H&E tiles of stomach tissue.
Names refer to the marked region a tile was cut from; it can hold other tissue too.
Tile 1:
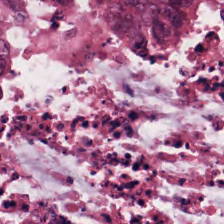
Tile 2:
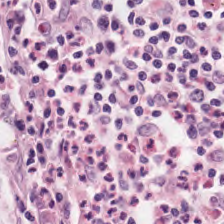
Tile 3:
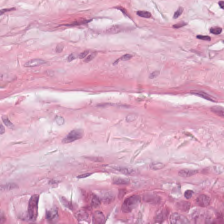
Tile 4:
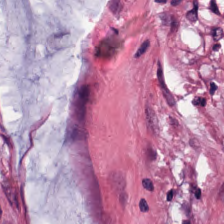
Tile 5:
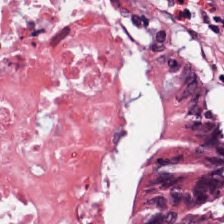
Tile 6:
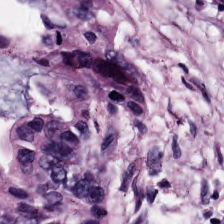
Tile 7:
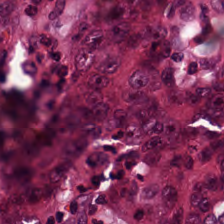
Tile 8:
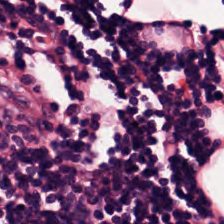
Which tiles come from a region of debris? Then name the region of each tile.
Tiles 1 and 5.
Tile 1: debris.
Tile 2: lymphocyte aggregate.
Tile 3: stroma.
Tile 4: mucin.
Tile 5: debris.
Tile 6: tumor epithelium.
Tile 7: tumor epithelium.
Tile 8: lymphocyte aggregate.